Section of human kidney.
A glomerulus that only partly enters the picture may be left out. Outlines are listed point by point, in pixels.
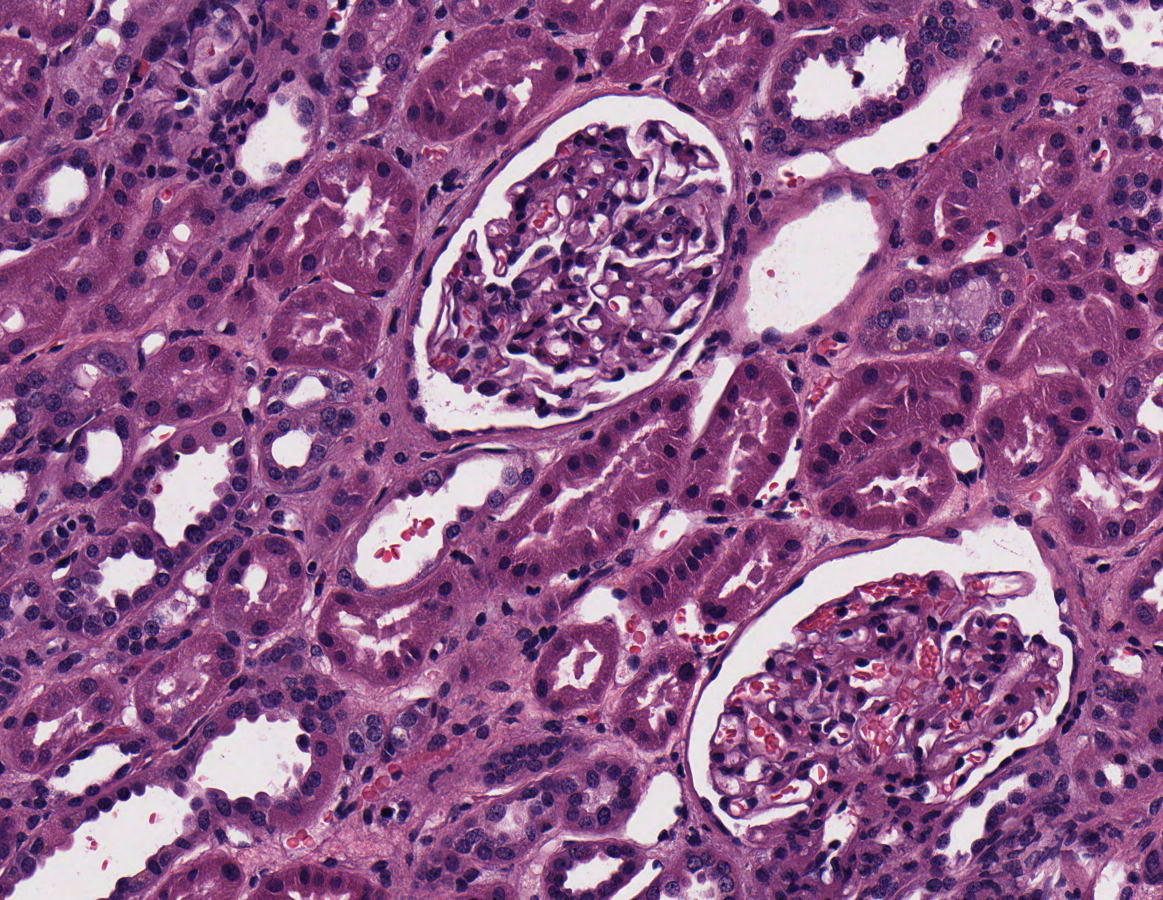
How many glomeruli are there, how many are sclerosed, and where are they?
2 glomeruli, none sclerotic.
Non-sclerosed:
- (690, 85) (619, 79) (554, 105) (456, 203) (398, 328) (398, 399) (446, 450) (585, 436) (648, 411) (699, 362) (749, 239) (749, 166)
- (1099, 570) (1053, 519) (988, 493) (796, 556) (698, 657) (676, 721) (683, 793) (725, 846) (793, 856) (826, 886) (897, 894) (960, 869) (1092, 708)